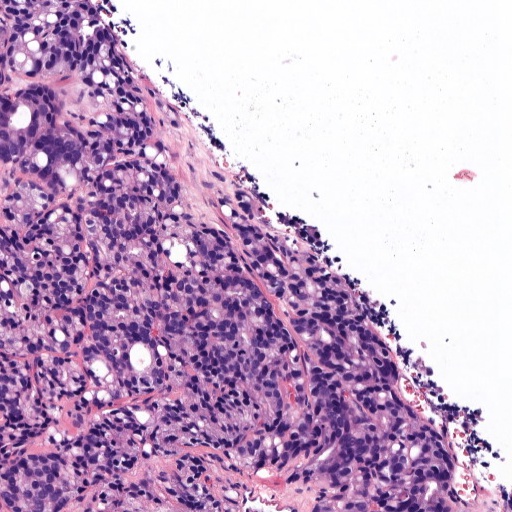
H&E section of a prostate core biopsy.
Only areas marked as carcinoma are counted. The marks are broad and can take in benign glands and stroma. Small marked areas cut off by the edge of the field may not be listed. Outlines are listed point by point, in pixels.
Diagnosis: prostatic adenocarcinoma
Gleason pattern 4: about 55% of the tissue
Cribriform pattern: absent.
Pattern 4:
147,158 95,174 89,224 77,203 23,236 0,216 0,486 10,511 62,511 162,452 180,454 113,487 115,509 219,511 192,452 247,449 252,434 283,426 286,389 302,414 310,399 307,357 236,248 178,216 176,179
0,0 0,161 36,185 66,190 88,145 63,124 59,93 40,83 98,55 101,21 90,0